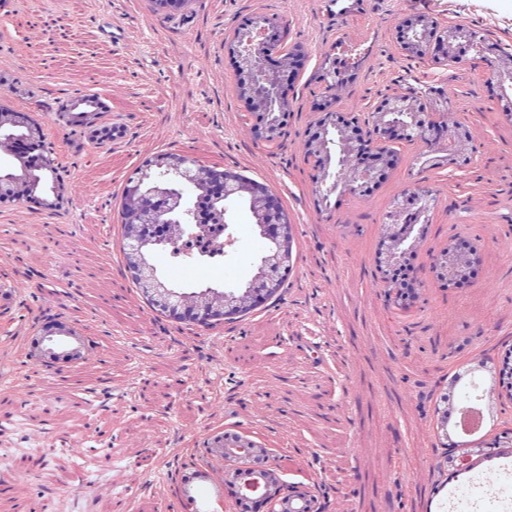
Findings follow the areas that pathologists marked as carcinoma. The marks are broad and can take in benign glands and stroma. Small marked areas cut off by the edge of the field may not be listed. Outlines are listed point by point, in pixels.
Prostate tissue from a needle core, H&E.
Diagnosis: prostatic adenocarcinoma
Gleason pattern 3: about 20% of the tissue
Pattern 3:
245,0 227,34 232,95 304,202 364,261 372,301 390,312 424,309 402,318 463,298 481,277 479,261 465,243 438,239 444,190 511,139 511,56 479,31 403,22 397,77 379,90 375,42 291,61 284,42 294,23 285,7